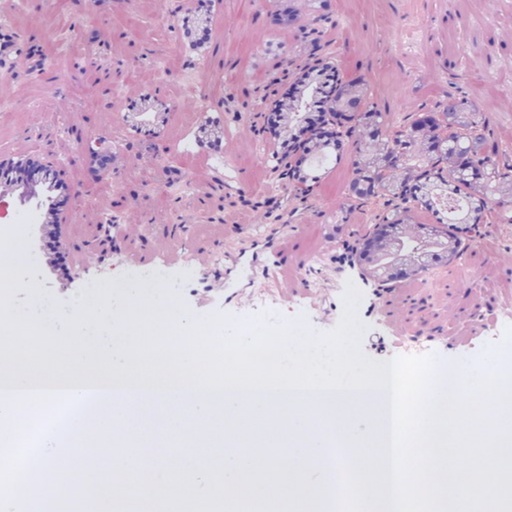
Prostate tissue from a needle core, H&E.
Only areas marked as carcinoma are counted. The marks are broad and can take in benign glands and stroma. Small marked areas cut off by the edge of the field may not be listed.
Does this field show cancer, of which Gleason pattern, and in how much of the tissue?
Yes: adenocarcinoma, Gleason pattern 4.
Pattern 4 in about 35% of the tissue.